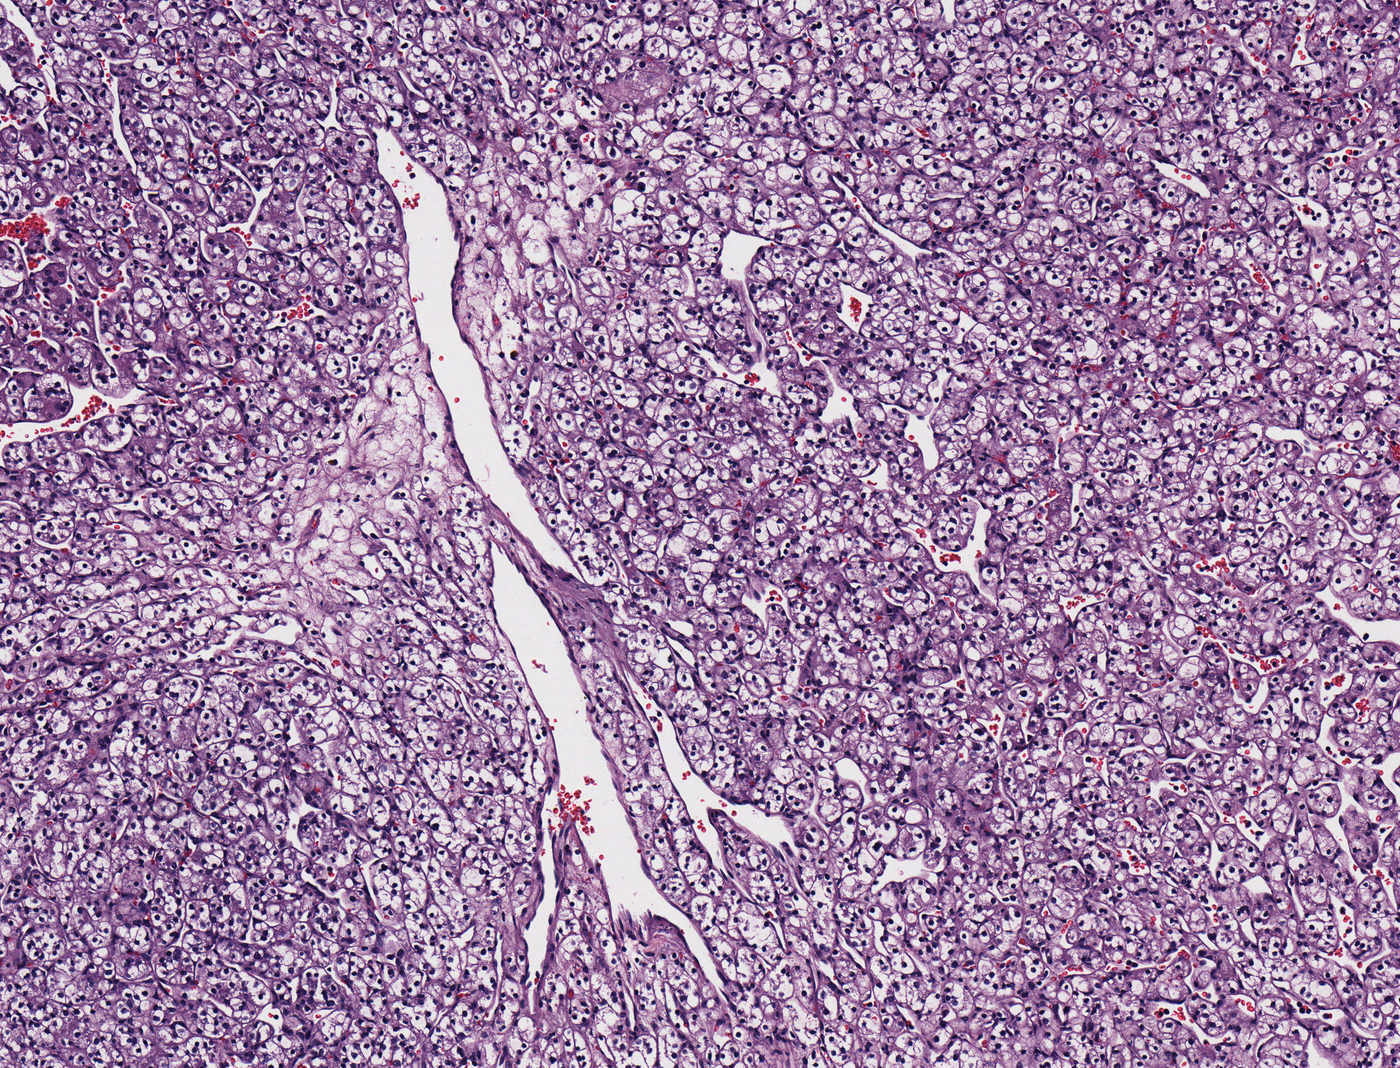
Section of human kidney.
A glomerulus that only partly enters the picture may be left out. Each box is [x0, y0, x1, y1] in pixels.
This field holds no glomerulus.